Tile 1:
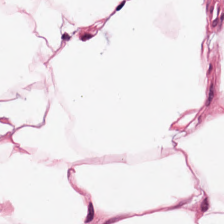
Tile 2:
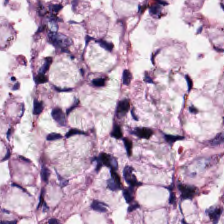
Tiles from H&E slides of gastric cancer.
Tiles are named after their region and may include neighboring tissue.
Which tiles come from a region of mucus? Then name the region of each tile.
None of them.
Tile 1: adipose tissue.
Tile 2: tumor epithelium.